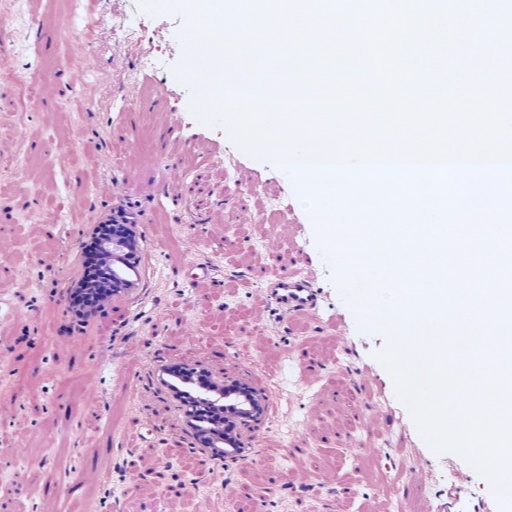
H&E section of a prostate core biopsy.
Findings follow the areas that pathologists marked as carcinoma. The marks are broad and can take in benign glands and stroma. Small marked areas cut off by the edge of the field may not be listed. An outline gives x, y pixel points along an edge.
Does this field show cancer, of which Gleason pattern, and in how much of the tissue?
No carcinoma. Benign prostate.